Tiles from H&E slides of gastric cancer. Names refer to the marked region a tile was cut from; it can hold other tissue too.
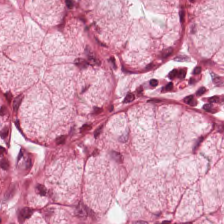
Tissue type: normal mucosa.